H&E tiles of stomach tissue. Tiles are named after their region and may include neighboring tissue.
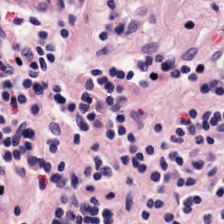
Region of lymphocyte aggregate.
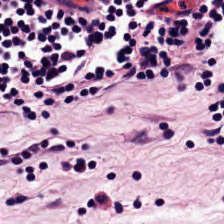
Region of lymphocyte aggregate.
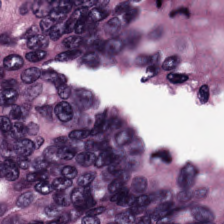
Region of tumor epithelium.
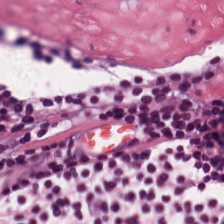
Region of lymphocyte aggregate.